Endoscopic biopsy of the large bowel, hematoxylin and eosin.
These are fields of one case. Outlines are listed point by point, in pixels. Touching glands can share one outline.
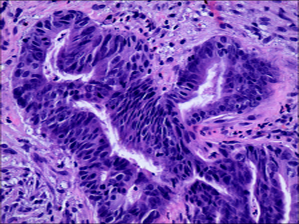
Tumor in the picture above:
(23, 39) (14, 96) (85, 160) (82, 184) (100, 223) (298, 223) (297, 158) (224, 145) (221, 159) (206, 162) (189, 150) (183, 128) (255, 106) (275, 81) (266, 60) (212, 37) (194, 48) (178, 87) (156, 96) (143, 76) (147, 47) (133, 36) (95, 39) (80, 12) (54, 12)
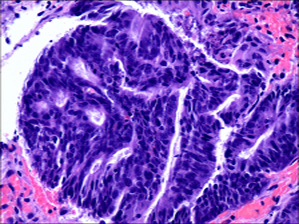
Tumor in the picture above:
(21, 100) (42, 180) (62, 176) (65, 198) (114, 223) (207, 223) (298, 158) (298, 89) (262, 96) (259, 39) (211, 0) (78, 0) (72, 15) (104, 24) (44, 49)
(298, 193) (289, 199) (286, 206) (278, 213) (274, 223) (298, 223)
Diagnosis: colorectal adenocarcinoma.